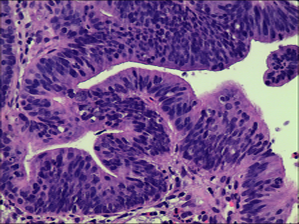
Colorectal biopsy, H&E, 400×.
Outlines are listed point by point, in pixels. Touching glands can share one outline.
The findings are those of adenocarcinoma.
Tumor:
7,0 0,0 0,106 4,104 4,96 14,60 11,50 13,37 9,25
49,0 65,49 39,61 36,78 25,80 23,112 0,130 0,192 30,211 140,206 167,190 143,155 172,149 198,169 237,169 242,223 284,223 298,197 235,85 200,98 177,76 137,68 77,84 129,60 228,67 251,39 298,34 298,0
298,46 282,46 268,56 268,69 264,74 264,80 268,85 281,85 298,74